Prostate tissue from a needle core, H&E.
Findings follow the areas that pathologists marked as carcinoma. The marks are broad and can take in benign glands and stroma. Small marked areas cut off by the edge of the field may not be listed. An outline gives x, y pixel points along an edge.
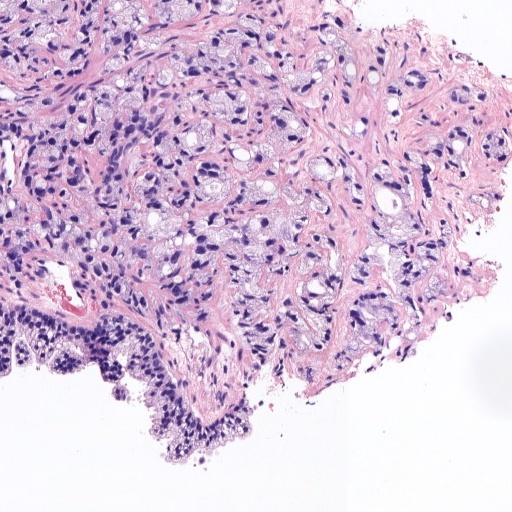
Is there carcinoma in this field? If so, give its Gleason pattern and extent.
Yes: prostatic adenocarcinoma, Gleason patterns 5 and 4.
Pattern 5 in about 20% and pattern 4 in about 5% of the tissue.
Pattern 5:
0,119 1,135 19,148 21,167 14,195 5,192 0,183 0,266 19,280 25,253 42,251 65,256 91,276 123,311 146,313 149,310 141,289 122,269 123,243 106,236 102,210 92,199 92,160 67,135 53,131 40,120 25,123
0,76 44,85 77,83 96,57 103,75 172,48 187,30 159,23 151,0 0,0
300,216 282,221 274,214 245,216 215,229 203,229 192,244 187,281 194,289 203,290 214,283 214,264 218,252 223,253 227,288 232,296 232,329 242,351 256,362 271,361 280,336 259,281 269,268 298,259 298,242 311,221
Pattern 4:
306,117 298,108 286,106 270,117 258,139 233,138 224,123 204,114 175,116 161,123 152,135 152,164 130,179 140,205 137,220 142,236 152,245 173,241 200,208 224,204 239,176 249,181 278,154 306,137